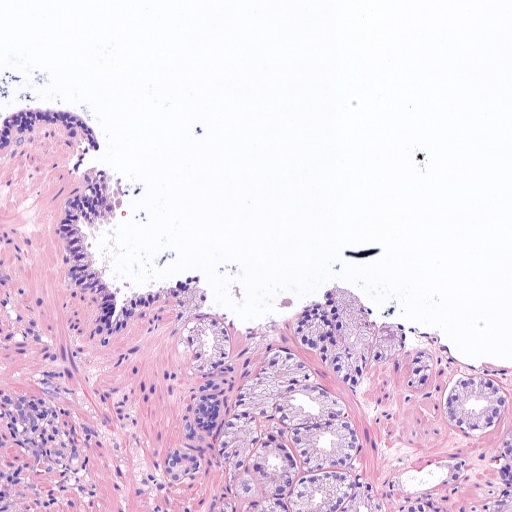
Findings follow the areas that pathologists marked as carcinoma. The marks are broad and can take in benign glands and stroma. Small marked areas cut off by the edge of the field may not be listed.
Prostate tissue from a needle core, H&E.
Adenocarcinoma of the prostate, Gleason pattern 3 in about 35% of the tissue.